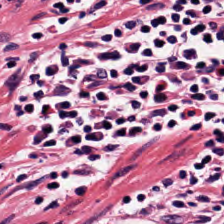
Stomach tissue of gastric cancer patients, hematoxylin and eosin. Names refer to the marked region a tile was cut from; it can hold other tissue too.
Region of lymphocyte aggregate.
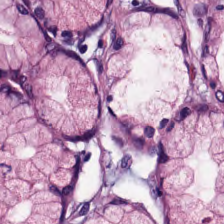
Region of normal mucosa.
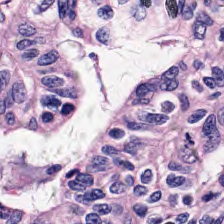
Region of tumor epithelium.
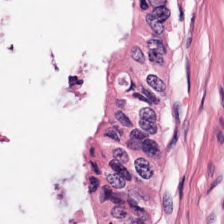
Region of tumor epithelium.